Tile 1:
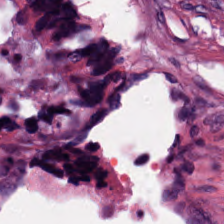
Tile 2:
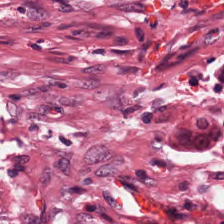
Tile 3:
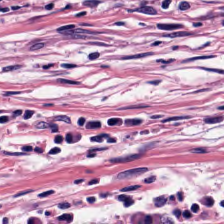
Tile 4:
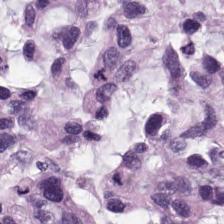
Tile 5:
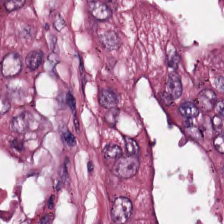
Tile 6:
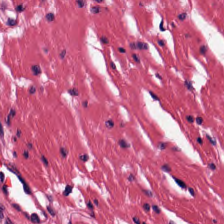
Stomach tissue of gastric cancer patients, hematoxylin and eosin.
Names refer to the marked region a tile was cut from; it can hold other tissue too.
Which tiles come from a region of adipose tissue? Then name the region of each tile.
None of them.
Tile 1: tumor epithelium.
Tile 2: stroma.
Tile 3: stroma.
Tile 4: tumor epithelium.
Tile 5: tumor epithelium.
Tile 6: smooth muscle.